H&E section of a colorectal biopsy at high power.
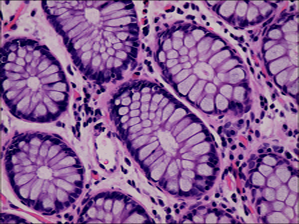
This is normal colorectal mucosa.